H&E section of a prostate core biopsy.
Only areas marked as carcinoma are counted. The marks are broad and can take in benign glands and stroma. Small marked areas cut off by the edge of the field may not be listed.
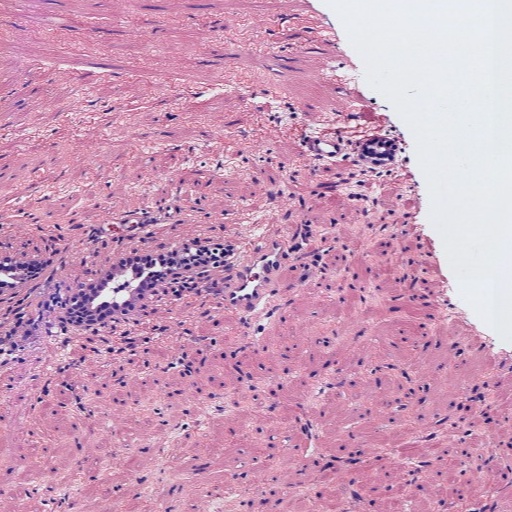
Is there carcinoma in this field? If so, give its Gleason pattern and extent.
Benign prostatic tissue; no carcinoma.